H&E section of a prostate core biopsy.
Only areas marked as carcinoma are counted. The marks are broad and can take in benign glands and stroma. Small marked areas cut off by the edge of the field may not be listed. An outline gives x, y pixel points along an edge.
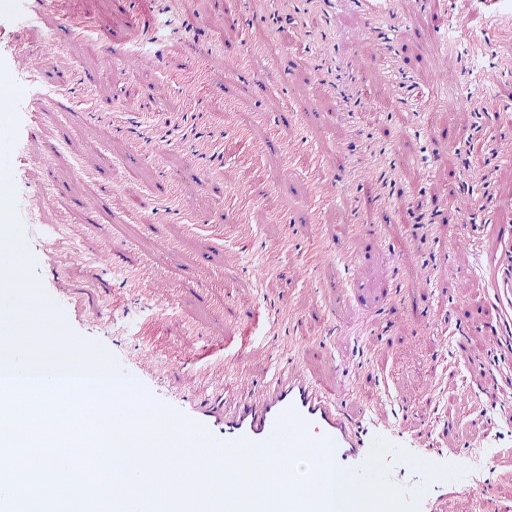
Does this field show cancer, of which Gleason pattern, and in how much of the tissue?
No carcinoma. Benign prostate.